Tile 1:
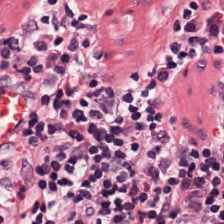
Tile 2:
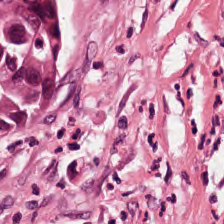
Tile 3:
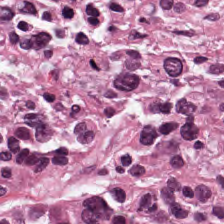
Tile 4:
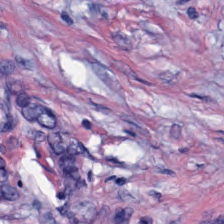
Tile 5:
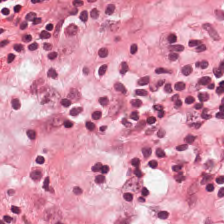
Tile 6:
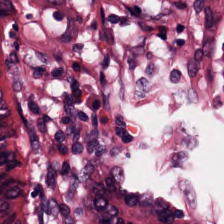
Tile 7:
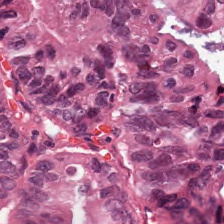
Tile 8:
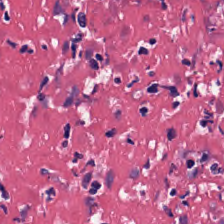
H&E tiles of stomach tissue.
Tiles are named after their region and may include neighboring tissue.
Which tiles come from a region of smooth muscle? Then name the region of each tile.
None of them.
Tile 1: lymphocyte aggregate.
Tile 2: stroma.
Tile 3: tumor epithelium.
Tile 4: stroma.
Tile 5: lymphocyte aggregate.
Tile 6: tumor epithelium.
Tile 7: tumor epithelium.
Tile 8: debris.